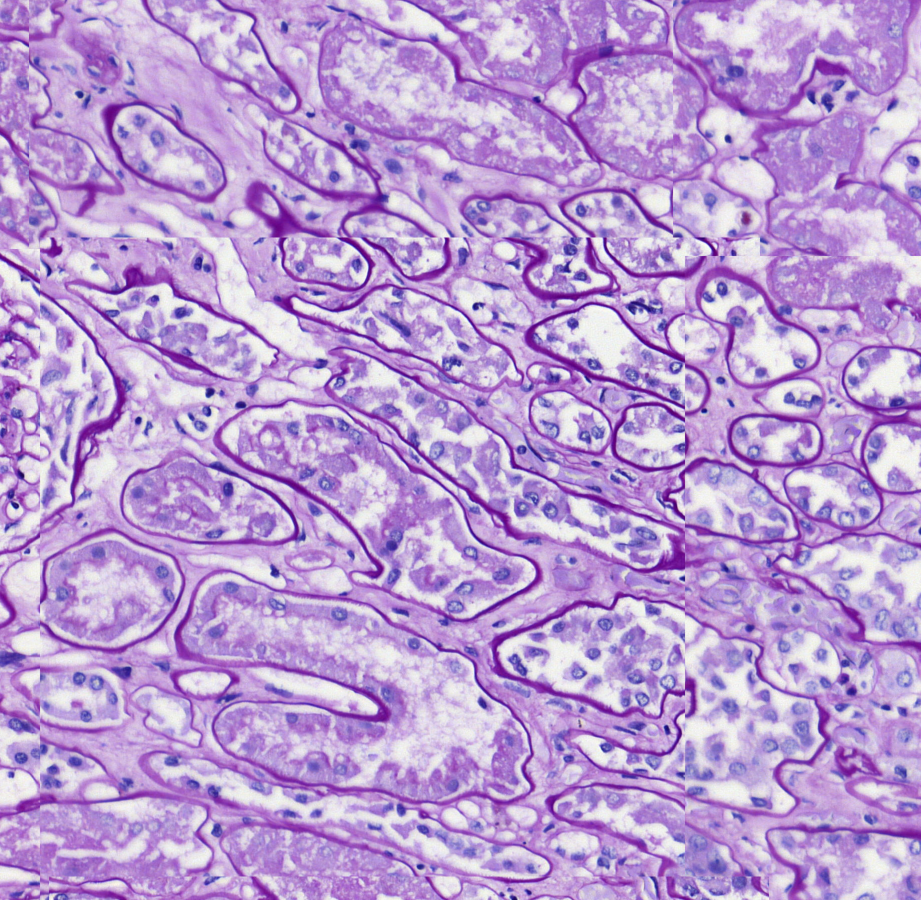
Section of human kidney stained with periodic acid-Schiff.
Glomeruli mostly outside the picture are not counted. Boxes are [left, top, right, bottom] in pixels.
No whole glomerulus in this field.